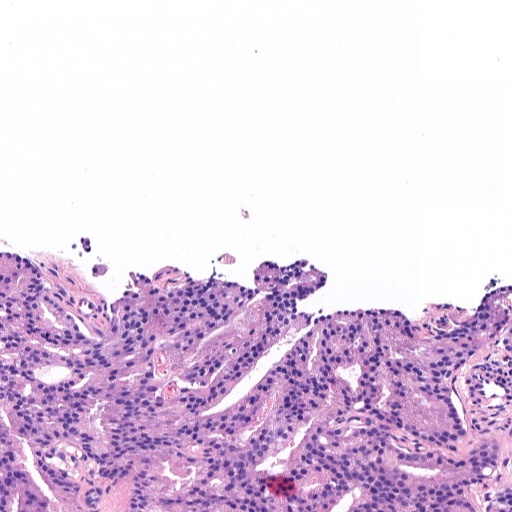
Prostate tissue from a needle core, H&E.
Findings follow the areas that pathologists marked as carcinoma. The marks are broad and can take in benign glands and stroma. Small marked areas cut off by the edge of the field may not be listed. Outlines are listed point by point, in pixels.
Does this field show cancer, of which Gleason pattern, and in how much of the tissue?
Yes: adenocarcinoma of the prostate, Gleason pattern 4.
Pattern 4 in about 90% of the tissue.
Pattern 4:
0,259 0,511 511,511 511,324 326,332 200,289 78,319